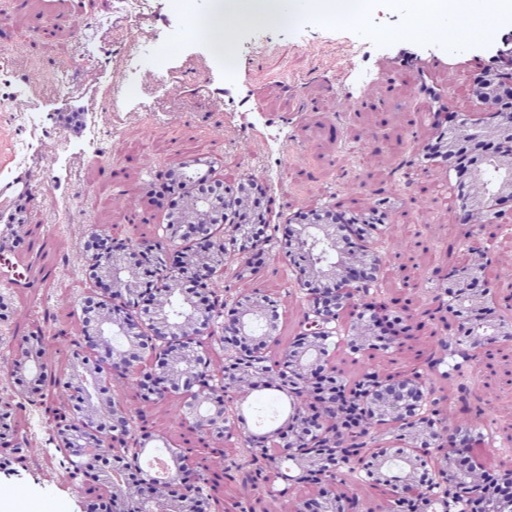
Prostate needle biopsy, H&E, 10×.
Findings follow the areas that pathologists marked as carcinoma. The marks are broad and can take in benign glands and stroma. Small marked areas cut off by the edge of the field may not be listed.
Prostatic adenocarcinoma, Gleason pattern 3 in about 25% of the tissue.